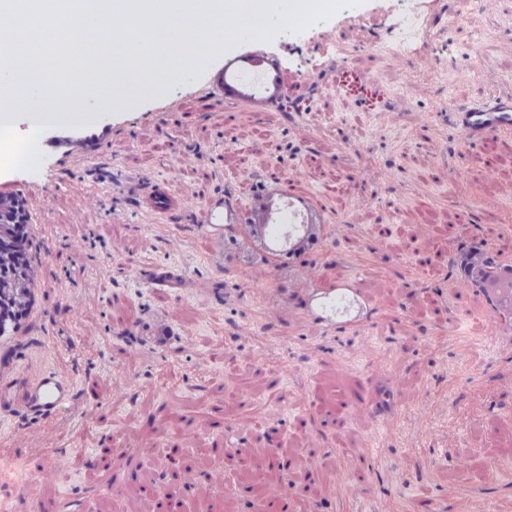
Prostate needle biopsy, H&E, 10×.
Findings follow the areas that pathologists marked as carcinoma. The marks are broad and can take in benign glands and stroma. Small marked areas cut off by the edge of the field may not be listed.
Diagnosis: prostatic adenocarcinoma
Gleason pattern 3: about 5% of the tissue
Gleason pattern 4: under 5% of the tissue